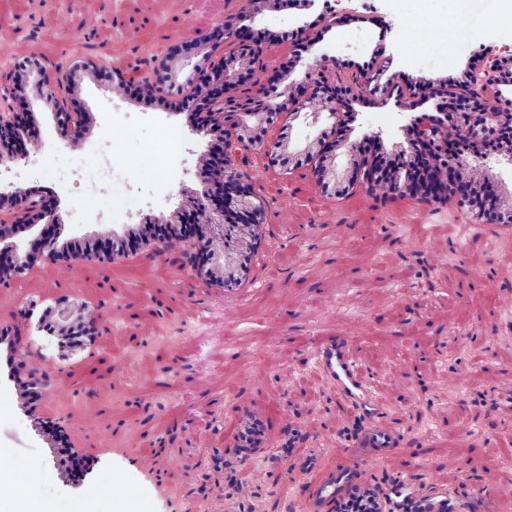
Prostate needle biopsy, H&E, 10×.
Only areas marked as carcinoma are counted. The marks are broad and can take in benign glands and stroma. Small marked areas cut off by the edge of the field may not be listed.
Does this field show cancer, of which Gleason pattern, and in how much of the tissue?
No carcinoma. Benign prostate.